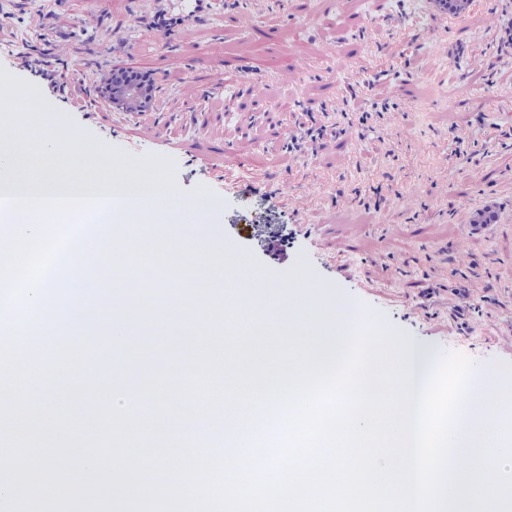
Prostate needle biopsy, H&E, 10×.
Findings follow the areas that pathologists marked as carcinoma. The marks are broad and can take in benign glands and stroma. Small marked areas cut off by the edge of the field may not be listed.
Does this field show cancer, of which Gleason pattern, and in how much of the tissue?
Yes: adenocarcinoma of the prostate, Gleason patterns 3 and 4.
Pattern 3 in about 5% and pattern 4 in under 5% of the tissue.